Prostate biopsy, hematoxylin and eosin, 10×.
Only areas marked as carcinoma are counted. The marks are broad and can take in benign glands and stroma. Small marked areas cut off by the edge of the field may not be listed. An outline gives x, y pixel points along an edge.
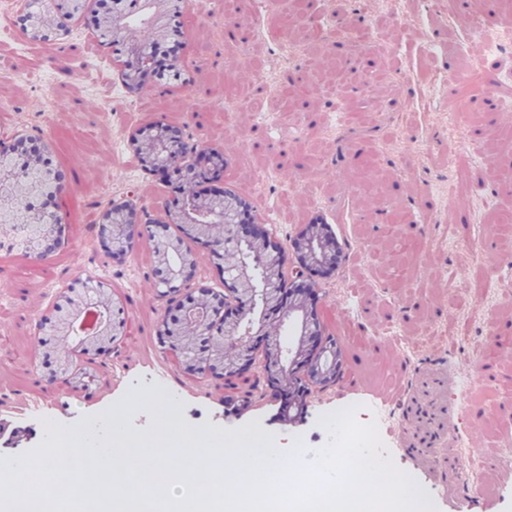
Adenocarcinoma of the prostate, Gleason pattern 3 in about 45% of the tissue.
Pattern 3:
0,0 0,261 54,276 0,377 47,397 101,393 134,353 130,319 154,300 174,386 235,389 263,354 296,406 348,390 359,346 329,327 321,295 343,260 340,221 314,211 275,237 226,186 226,154 162,108 200,82 188,1